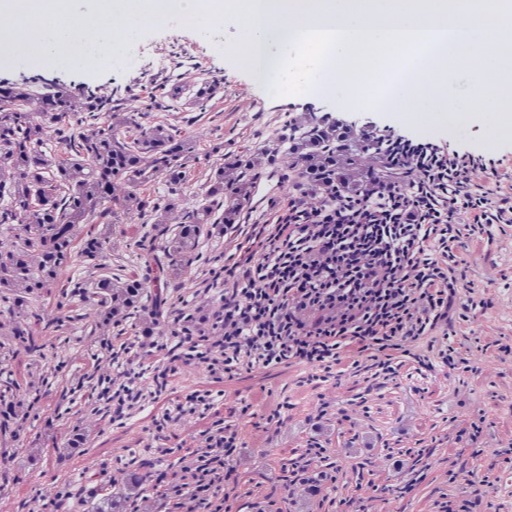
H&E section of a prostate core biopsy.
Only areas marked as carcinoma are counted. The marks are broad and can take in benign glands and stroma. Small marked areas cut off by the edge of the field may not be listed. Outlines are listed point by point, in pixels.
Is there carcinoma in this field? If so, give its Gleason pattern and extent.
Yes: adenocarcinoma of the prostate, Gleason pattern 5.
Pattern 5 in nearly all of the tissue.
Pattern 5:
0,101 0,511 511,511 511,199 183,110